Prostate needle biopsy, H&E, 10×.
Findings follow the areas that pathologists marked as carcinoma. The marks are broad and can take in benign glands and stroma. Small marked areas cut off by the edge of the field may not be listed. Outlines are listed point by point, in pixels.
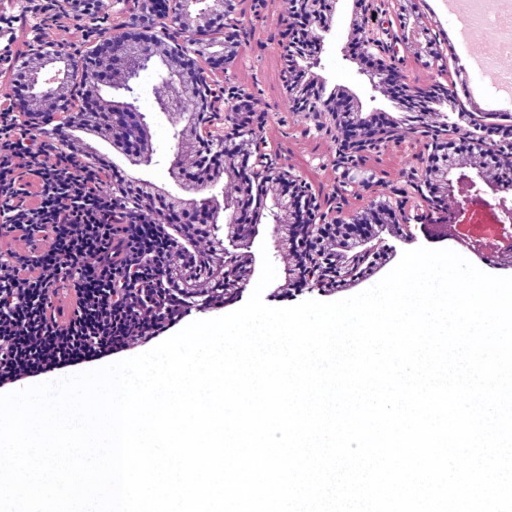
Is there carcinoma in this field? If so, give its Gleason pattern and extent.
Yes: adenocarcinoma of the prostate, Gleason pattern 3.
Pattern 3 in under 5% of the tissue.
Pattern 3:
173,0 167,17 182,36 185,51 219,67 231,62 245,47 244,34 224,24 236,13 239,0